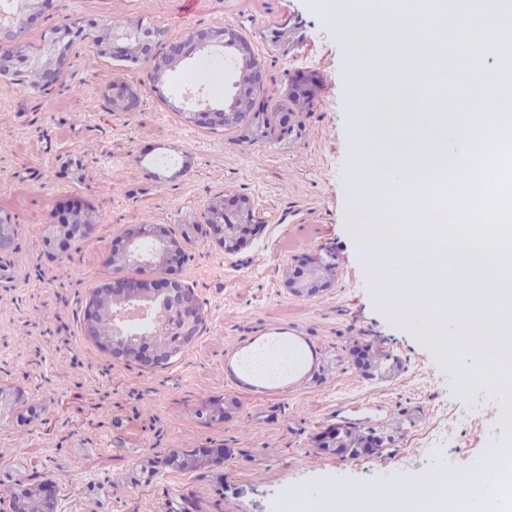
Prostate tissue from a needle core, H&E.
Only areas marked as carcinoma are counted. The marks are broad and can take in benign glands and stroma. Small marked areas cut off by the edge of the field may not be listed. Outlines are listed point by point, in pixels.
Diagnosis: adenocarcinoma
Gleason pattern 3: about 90% of the tissue
Pattern 3:
(0, 0) (0, 511) (226, 511) (408, 454) (408, 425) (337, 397) (415, 385) (337, 249) (271, 243) (259, 198) (197, 178) (318, 129) (332, 77) (268, 56) (239, 0)